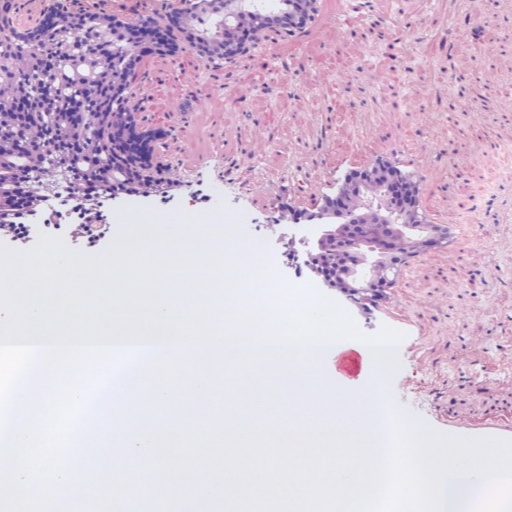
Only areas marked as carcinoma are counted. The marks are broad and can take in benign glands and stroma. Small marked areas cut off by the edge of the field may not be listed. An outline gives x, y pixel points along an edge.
Prostate needle biopsy, H&E, 10×.
Diagnosis: prostatic adenocarcinoma
Gleason pattern 4: about 30% of the tissue
Cribriform glands are present.
Pattern 4:
(0, 0) (2, 230) (34, 238) (26, 215) (58, 202) (147, 200) (193, 191) (183, 181) (145, 179) (147, 160) (176, 131) (142, 131) (135, 108) (136, 70) (173, 48) (173, 31) (133, 16) (50, 2) (17, 35) (12, 0)
(377, 154) (367, 155) (340, 174) (333, 197) (319, 195) (309, 209) (276, 204) (265, 215) (267, 223) (278, 226) (345, 219) (339, 226) (319, 232) (318, 251) (306, 257) (304, 265) (328, 291) (352, 302) (364, 314) (380, 307) (391, 294) (406, 257) (449, 245) (460, 233) (421, 210) (417, 203) (423, 176) (420, 168) (397, 171)